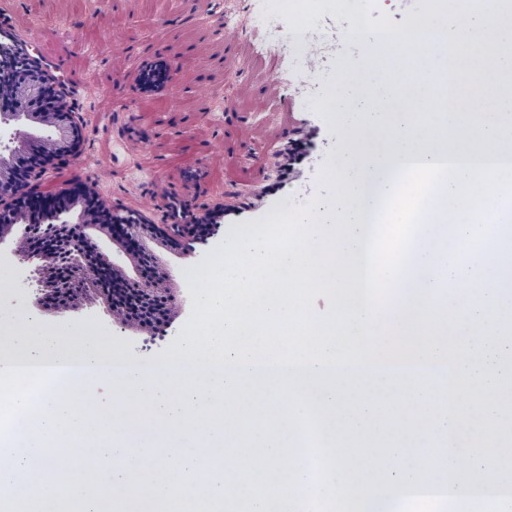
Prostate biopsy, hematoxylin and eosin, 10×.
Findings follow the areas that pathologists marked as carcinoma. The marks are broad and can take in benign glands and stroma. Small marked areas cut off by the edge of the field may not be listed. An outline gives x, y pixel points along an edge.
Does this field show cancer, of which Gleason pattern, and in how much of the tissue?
Benign prostatic tissue; no carcinoma.